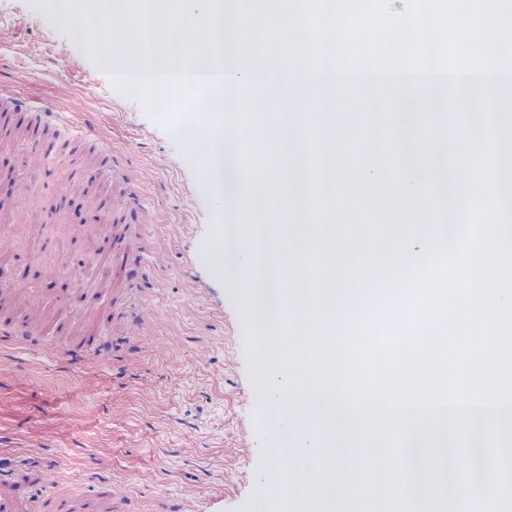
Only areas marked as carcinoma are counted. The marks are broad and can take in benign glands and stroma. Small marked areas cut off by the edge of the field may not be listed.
Prostate tissue from a needle core, H&E.
No carcinoma. Benign prostate.